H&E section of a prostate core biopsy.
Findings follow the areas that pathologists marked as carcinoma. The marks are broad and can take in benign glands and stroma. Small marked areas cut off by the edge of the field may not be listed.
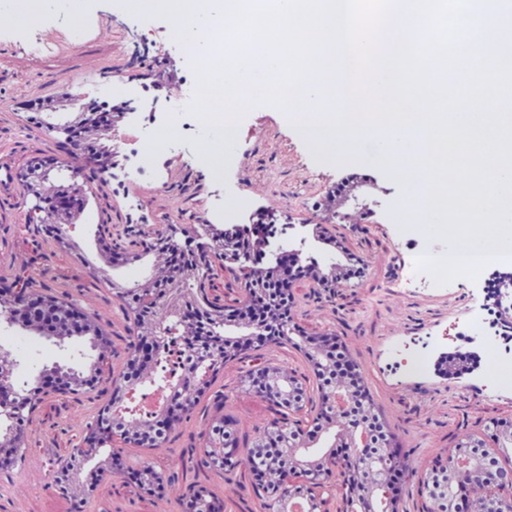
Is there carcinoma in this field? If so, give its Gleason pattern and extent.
Yes: adenocarcinoma of the prostate, Gleason patterns 4 and 3.
Pattern 4 in about 50% and pattern 3 in under 5% of the tissue.